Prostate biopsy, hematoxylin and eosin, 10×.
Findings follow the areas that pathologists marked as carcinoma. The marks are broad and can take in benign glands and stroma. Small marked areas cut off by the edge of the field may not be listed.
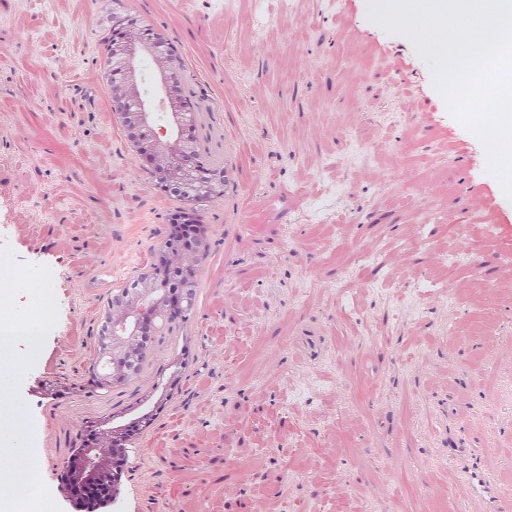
Prostatic adenocarcinoma, Gleason pattern 3 in about 10% and pattern 4 in about 5% of the tissue.